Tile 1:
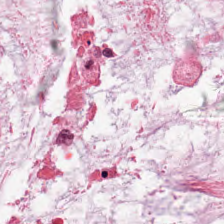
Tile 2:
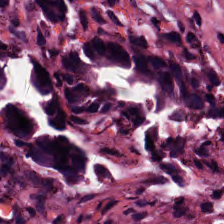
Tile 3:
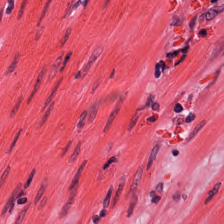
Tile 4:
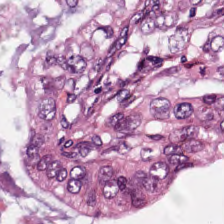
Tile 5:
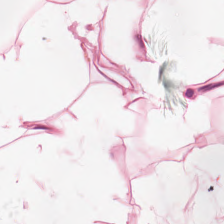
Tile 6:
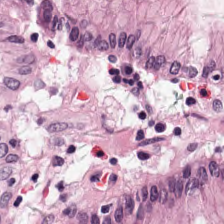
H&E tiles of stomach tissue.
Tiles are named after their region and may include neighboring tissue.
Tile 1: mucus.
Tile 2: tumor epithelium.
Tile 3: muscle.
Tile 4: tumor epithelium.
Tile 5: adipose tissue.
Tile 6: normal mucosa.